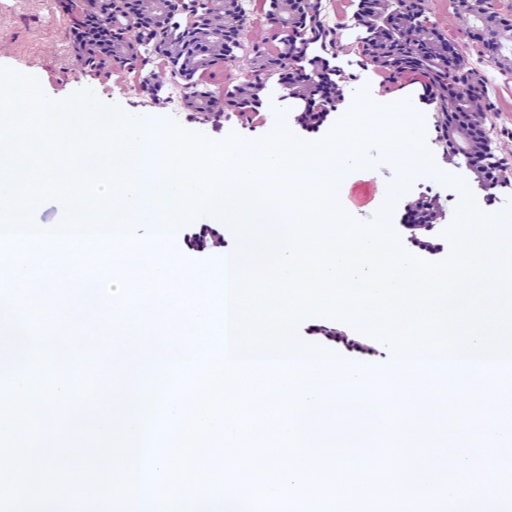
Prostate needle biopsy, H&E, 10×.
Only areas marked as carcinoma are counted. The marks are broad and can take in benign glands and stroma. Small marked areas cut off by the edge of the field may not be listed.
Adenocarcinoma, Gleason pattern 4 in about 90% of the tissue.